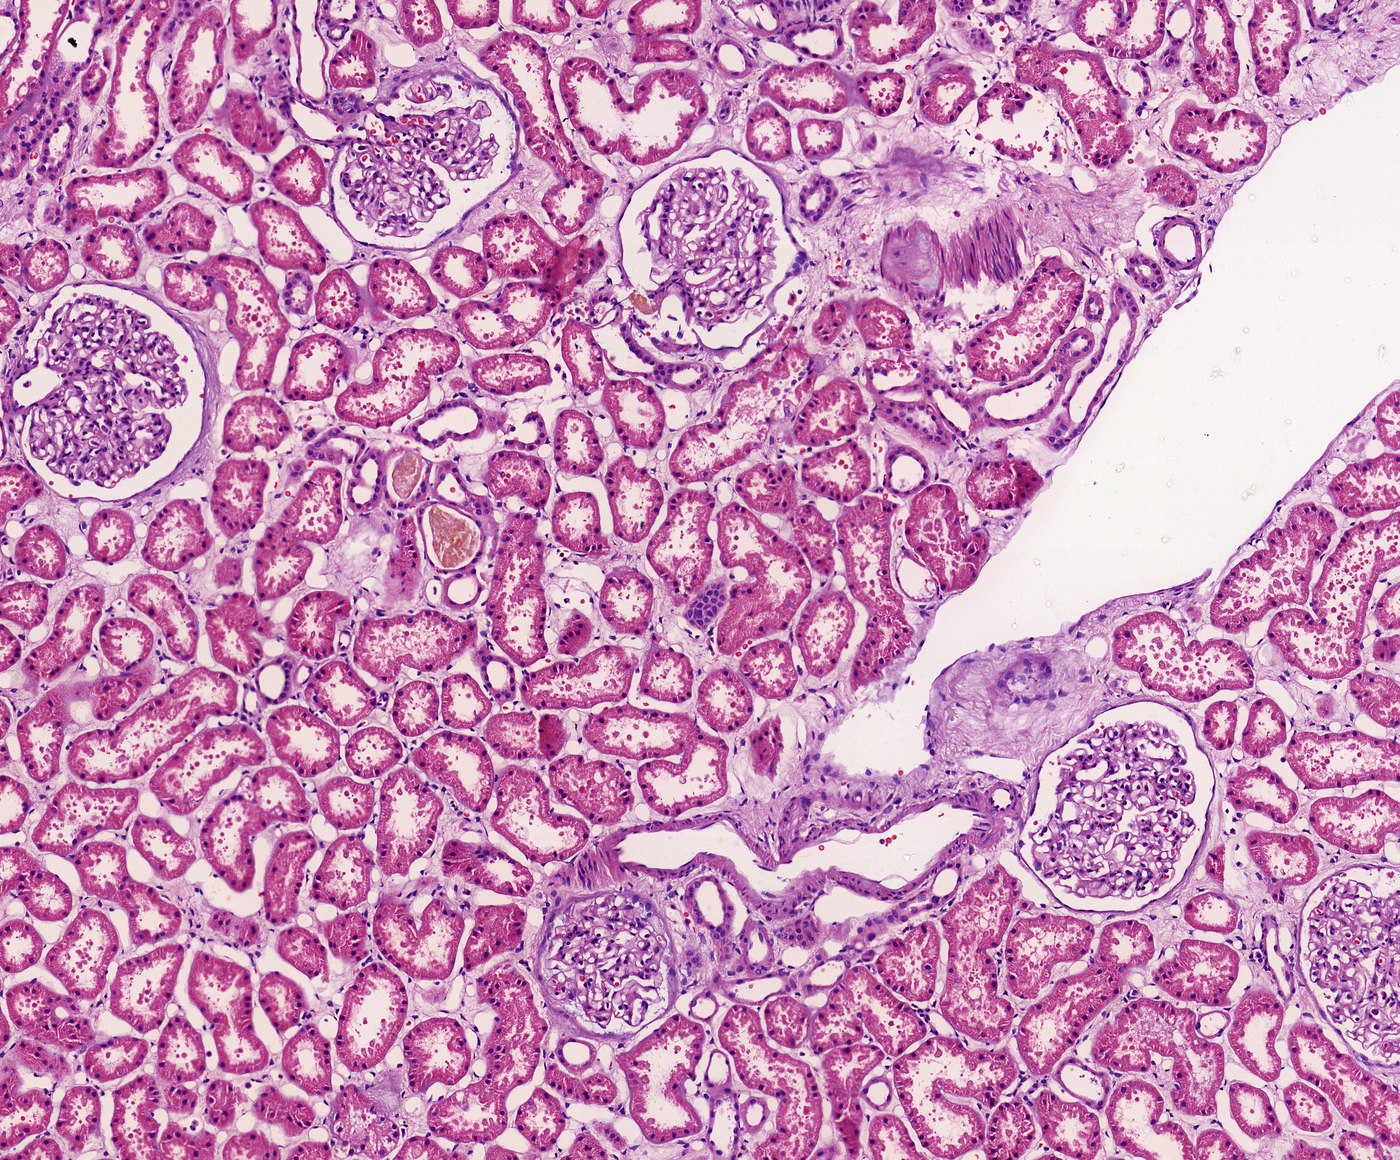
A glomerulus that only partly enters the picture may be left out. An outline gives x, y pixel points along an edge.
Renal histology.
6 glomeruli, none sclerotic.
Non-sclerosed:
- (84, 279) (38, 300) (7, 345) (1, 420) (21, 466) (60, 501) (113, 507) (161, 488) (197, 451) (215, 347) (140, 283)
- (499, 77) (471, 61) (440, 60) (377, 100) (340, 146) (326, 180) (325, 212) (338, 242) (365, 256) (405, 256) (451, 240) (484, 215) (520, 167) (527, 136)
- (605, 886) (573, 895) (547, 916) (535, 945) (536, 978) (551, 1007) (629, 1044) (654, 1028) (673, 1002) (682, 971) (679, 938) (664, 912) (637, 891)
- (707, 145) (651, 166) (628, 188) (619, 251) (624, 279) (656, 329) (684, 351) (717, 358) (745, 352) (782, 314) (801, 273) (805, 227) (793, 187) (770, 161)
- (1168, 694) (1143, 688) (1111, 692) (1069, 714) (1046, 738) (1024, 786) (1010, 845) (1015, 863) (1053, 902) (1101, 918) (1135, 915) (1162, 905) (1195, 867) (1213, 803) (1215, 761) (1197, 721)
- (1362, 858) (1324, 875) (1294, 905) (1287, 945) (1305, 987) (1351, 1050) (1399, 1068) (1399, 862) (cut by the edge)